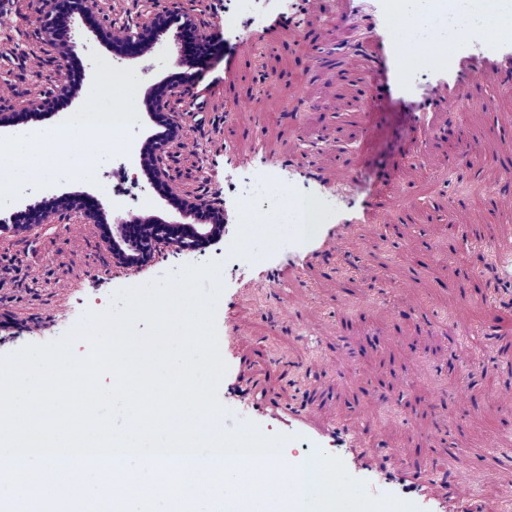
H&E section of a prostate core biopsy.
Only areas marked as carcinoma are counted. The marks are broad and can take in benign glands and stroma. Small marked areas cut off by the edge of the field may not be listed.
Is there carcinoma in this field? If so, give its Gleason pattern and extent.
No carcinoma. Benign prostate.